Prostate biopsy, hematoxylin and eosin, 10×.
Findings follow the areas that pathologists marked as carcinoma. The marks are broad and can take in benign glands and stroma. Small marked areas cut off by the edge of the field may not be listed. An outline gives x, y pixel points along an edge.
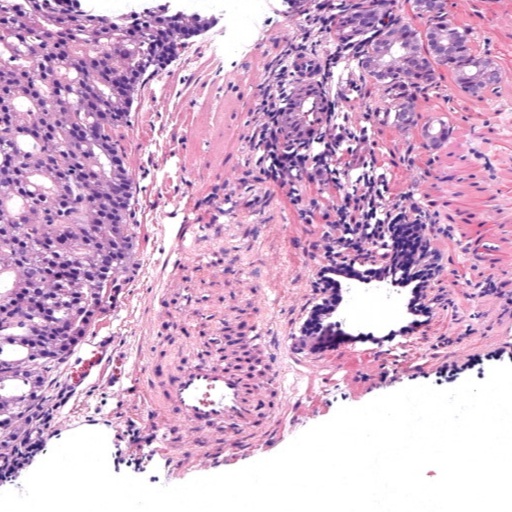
Adenocarcinoma of the prostate, Gleason pattern 4 in about 25% of the tissue.
Cribriform glands are present.
Pattern 4:
39,0 0,0 0,429 63,373 138,233 131,97
451,0 405,0 403,12 408,20 378,31 370,40 369,54 360,59 363,77 387,88 384,96 395,109 396,134 403,144 412,142 435,103 483,90 478,99 504,81 501,66 490,59 474,59 466,48 466,31 443,17